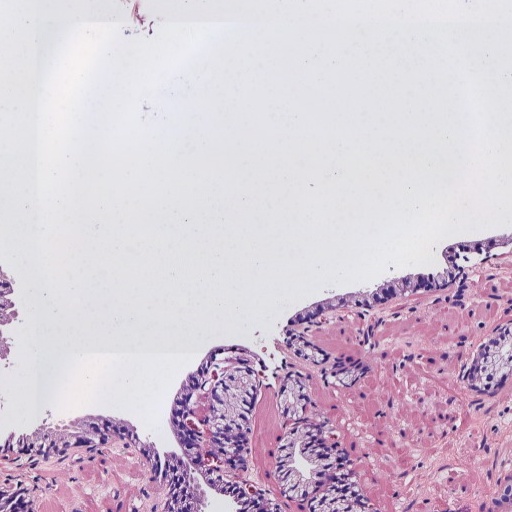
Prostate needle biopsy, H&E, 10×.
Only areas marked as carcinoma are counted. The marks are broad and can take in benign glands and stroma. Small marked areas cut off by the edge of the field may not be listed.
Benign prostatic tissue; no carcinoma.